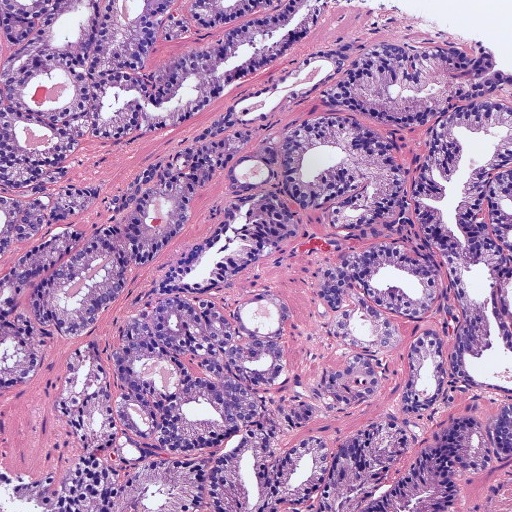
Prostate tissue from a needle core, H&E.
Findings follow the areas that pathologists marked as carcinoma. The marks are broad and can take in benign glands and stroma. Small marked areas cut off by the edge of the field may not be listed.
Adenocarcinoma of the prostate, Gleason pattern 3 in nearly all of the tissue.